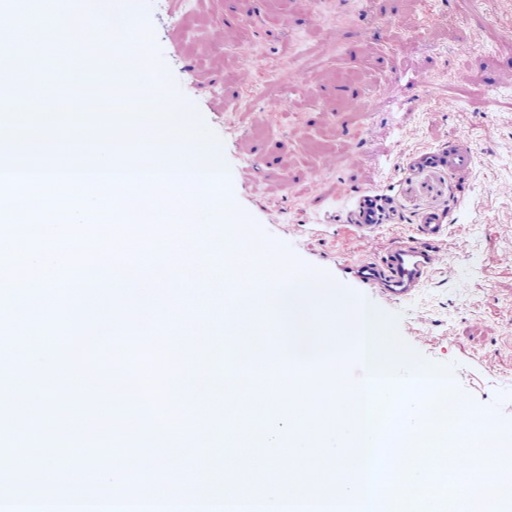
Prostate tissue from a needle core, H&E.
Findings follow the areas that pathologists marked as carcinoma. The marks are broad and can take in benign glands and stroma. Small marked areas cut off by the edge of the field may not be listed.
No carcinoma. Benign prostate.